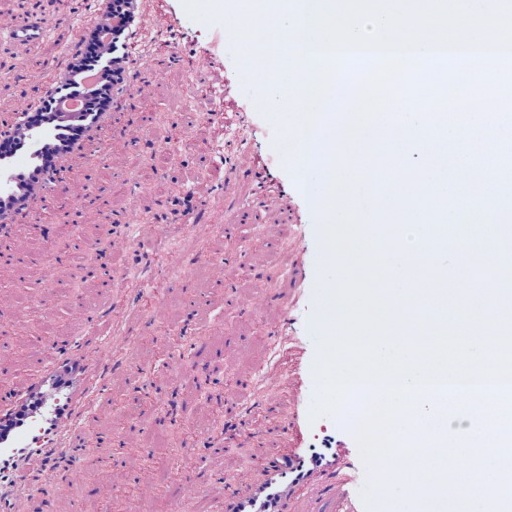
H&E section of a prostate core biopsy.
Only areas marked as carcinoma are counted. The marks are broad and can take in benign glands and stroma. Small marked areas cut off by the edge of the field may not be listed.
Benign prostatic tissue; no carcinoma.